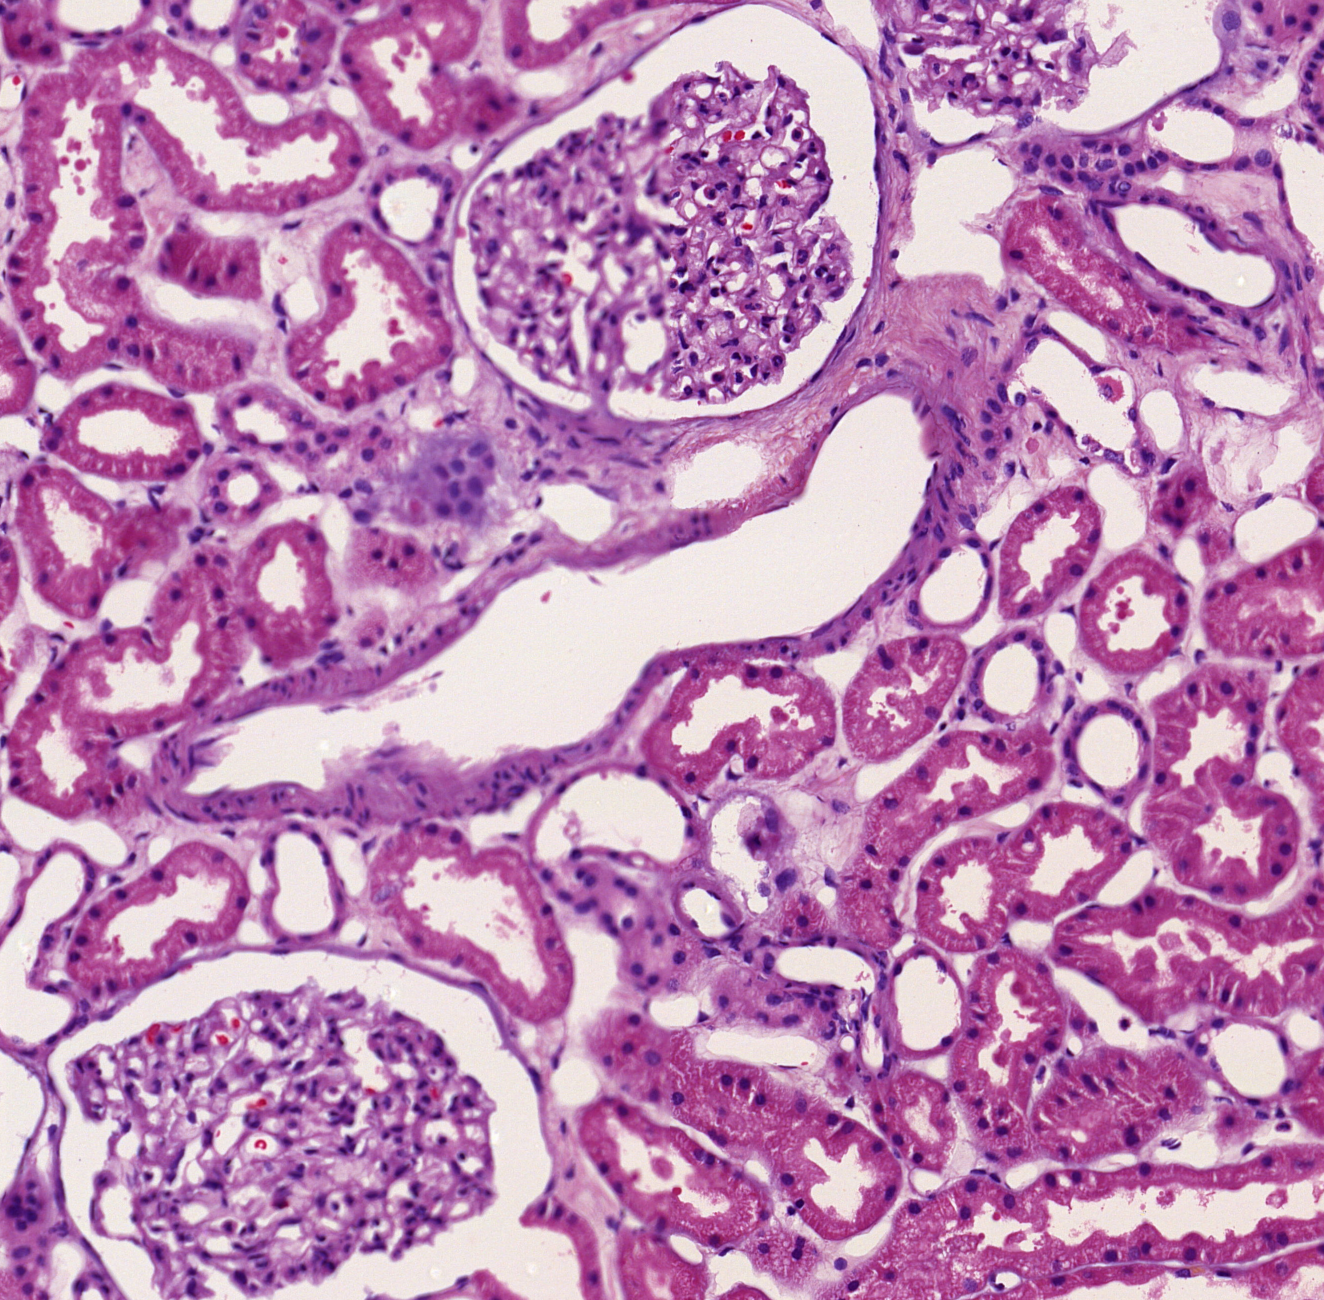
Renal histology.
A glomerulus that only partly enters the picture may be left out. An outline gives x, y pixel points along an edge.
Normal glomerulus: 482,972 406,933 204,957 52,1039 74,1121 63,1207 97,1288 415,1299 491,1266 554,1207 564,1122 (cut by the edge)
Normal glomerulus: 836,0 717,0 649,35 452,199 446,323 535,412 658,458 780,431 876,351 904,228 895,103 (cut by the edge)
2 glomeruli, none sclerosed.